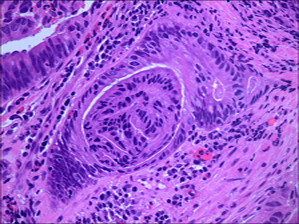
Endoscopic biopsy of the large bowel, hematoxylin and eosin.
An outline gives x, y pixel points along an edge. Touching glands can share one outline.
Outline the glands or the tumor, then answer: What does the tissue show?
Tumor epithelium:
(0, 96) (25, 86) (35, 74) (42, 76) (45, 60) (51, 67) (87, 26) (85, 15) (100, 0) (0, 0)
(250, 64) (234, 70) (195, 33) (176, 26) (150, 33) (87, 91) (51, 159) (55, 194) (63, 201) (104, 169) (157, 161) (192, 129) (255, 101) (267, 88)
Adenocarcinoma.